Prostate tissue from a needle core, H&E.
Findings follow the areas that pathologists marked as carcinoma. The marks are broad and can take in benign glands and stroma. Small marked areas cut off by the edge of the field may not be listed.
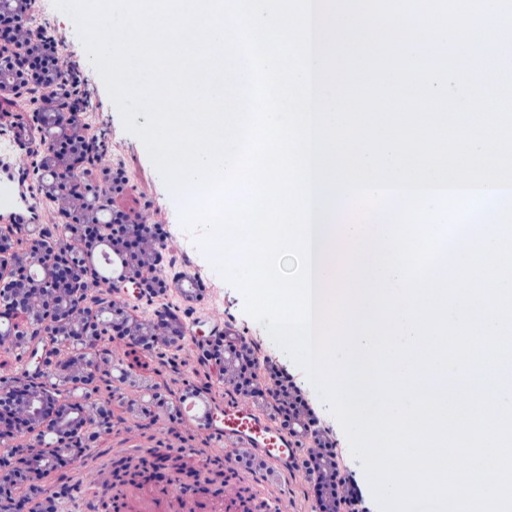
Adenocarcinoma, Gleason pattern 4 in about 65% of the tissue.